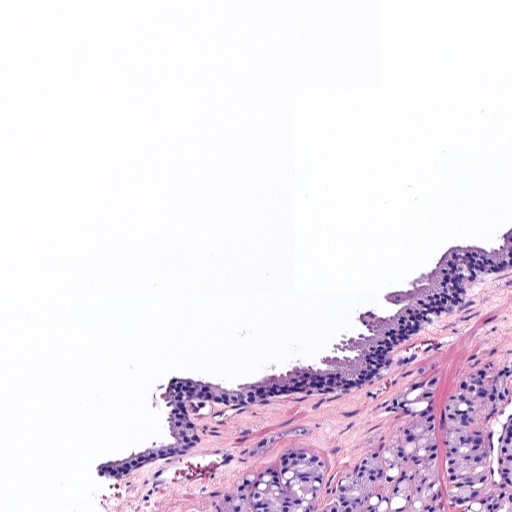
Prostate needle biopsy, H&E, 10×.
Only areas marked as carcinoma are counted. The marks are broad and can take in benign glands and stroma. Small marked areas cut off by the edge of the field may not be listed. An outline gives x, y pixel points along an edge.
Adenocarcinoma of the prostate, Gleason pattern 4 in about 40% of the tissue.
No cribriform glands.
Pattern 4:
346,487 327,460 308,449 293,449 261,463 240,481 213,489 201,498 200,511 348,511
511,358 453,385 434,373 408,383 354,457 354,510 511,511